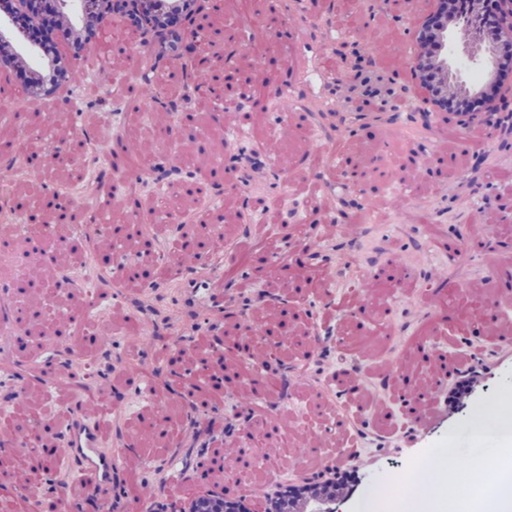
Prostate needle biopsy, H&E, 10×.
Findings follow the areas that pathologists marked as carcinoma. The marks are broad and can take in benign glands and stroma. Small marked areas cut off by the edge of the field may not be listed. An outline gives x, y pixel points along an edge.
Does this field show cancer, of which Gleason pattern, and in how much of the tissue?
Benign prostatic tissue; no carcinoma.